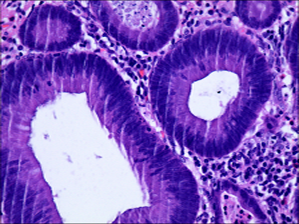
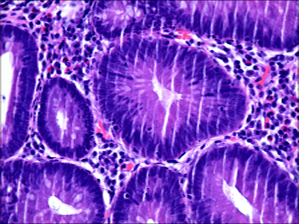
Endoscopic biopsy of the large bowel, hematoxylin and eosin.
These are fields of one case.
Diagnosis: low-grade dysplasia (intraepithelial neoplasia).